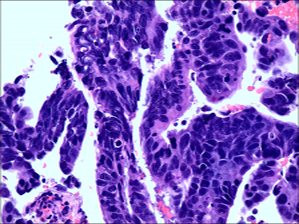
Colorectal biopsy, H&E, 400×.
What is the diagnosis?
Adenocarcinoma.